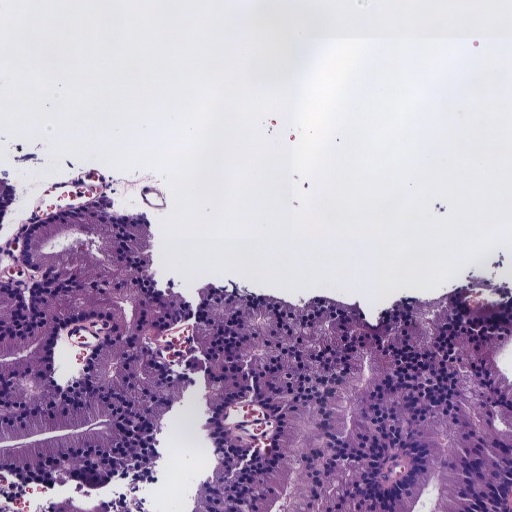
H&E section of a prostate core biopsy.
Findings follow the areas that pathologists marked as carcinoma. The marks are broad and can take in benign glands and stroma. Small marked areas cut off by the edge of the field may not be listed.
Diagnosis: adenocarcinoma of the prostate
Gleason pattern 4: about 90% of the tissue
There is a cribriform component.